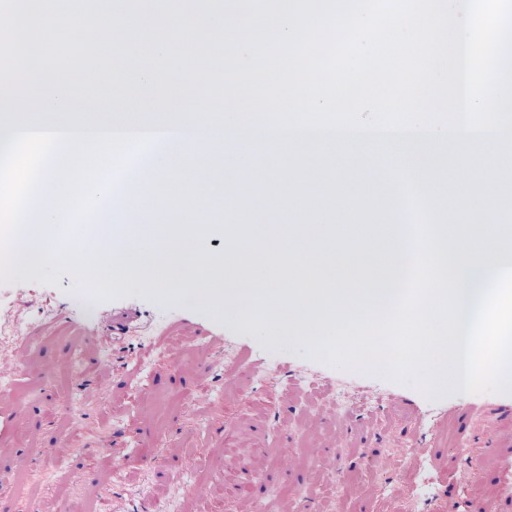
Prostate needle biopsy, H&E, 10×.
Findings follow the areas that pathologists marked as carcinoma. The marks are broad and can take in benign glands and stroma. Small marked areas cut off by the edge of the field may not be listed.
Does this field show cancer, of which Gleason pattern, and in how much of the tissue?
Benign prostatic tissue; no carcinoma.